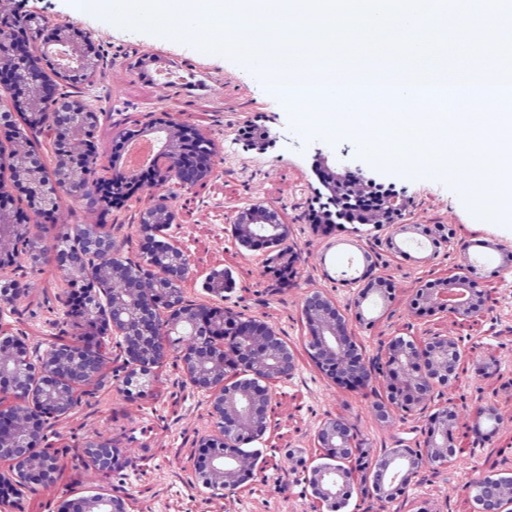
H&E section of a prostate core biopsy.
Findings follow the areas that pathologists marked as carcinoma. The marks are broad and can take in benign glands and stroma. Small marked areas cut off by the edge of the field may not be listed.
Diagnosis: adenocarcinoma of the prostate
Gleason pattern 3: about 65% of the tissue